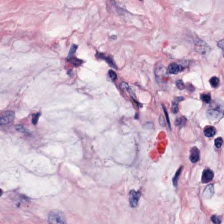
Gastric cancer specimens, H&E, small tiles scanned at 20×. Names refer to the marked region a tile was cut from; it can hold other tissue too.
Mucus.
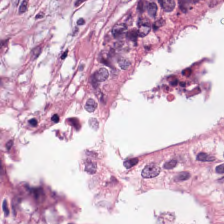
Tumor epithelium.
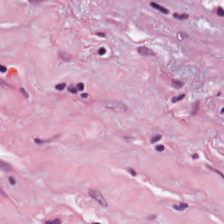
Stroma.
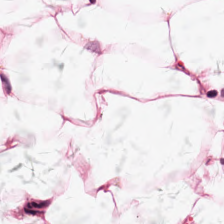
Adipose tissue.
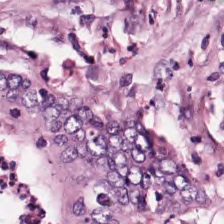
Tumor epithelium.
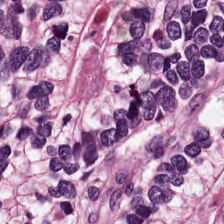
Tumor epithelium.